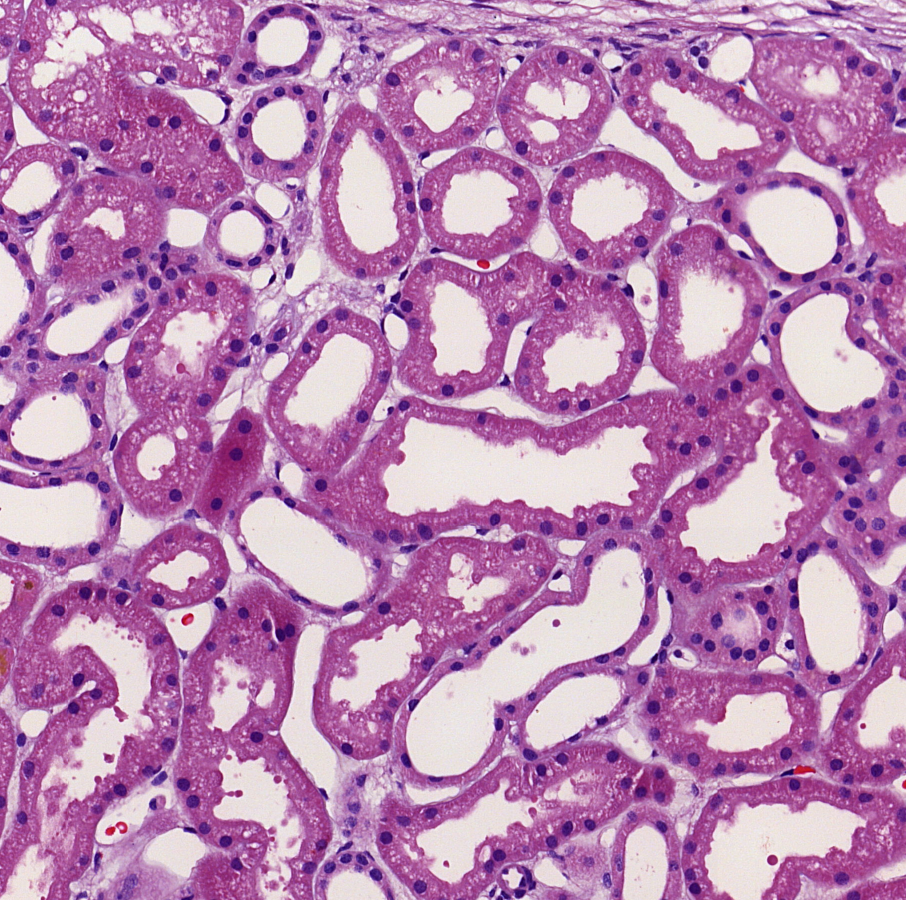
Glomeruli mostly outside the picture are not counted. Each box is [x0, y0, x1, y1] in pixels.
Renal histology.
No glomeruli in this field.